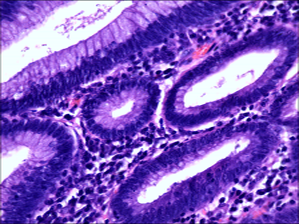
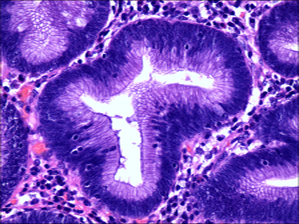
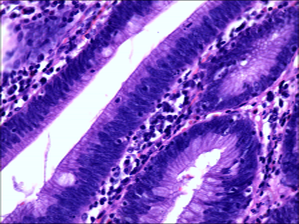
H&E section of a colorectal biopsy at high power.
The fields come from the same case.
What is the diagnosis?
Low-grade dysplasia (intraepithelial neoplasia).